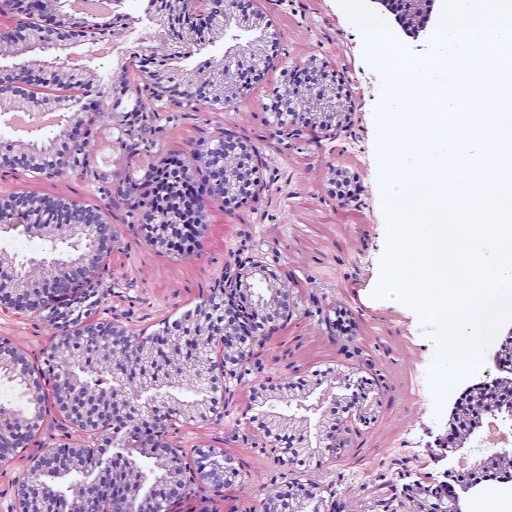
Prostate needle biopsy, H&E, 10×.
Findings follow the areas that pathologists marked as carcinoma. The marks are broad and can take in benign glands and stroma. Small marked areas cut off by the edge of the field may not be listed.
Adenocarcinoma, Gleason pattern 3 in about 50% of the tissue.